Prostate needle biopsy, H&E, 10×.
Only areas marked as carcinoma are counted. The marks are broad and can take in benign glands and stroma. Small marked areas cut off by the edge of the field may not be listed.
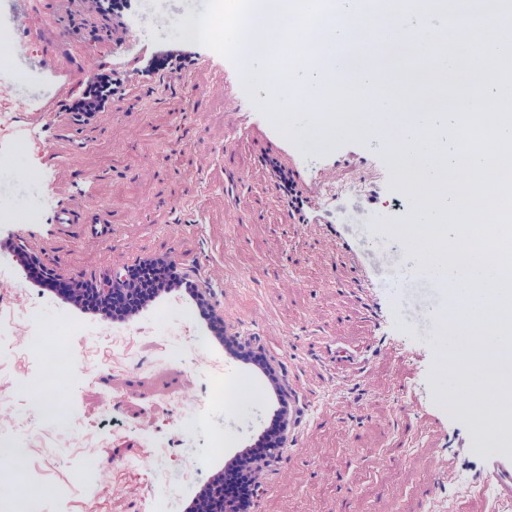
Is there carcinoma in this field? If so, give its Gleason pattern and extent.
Benign prostatic tissue; no carcinoma.